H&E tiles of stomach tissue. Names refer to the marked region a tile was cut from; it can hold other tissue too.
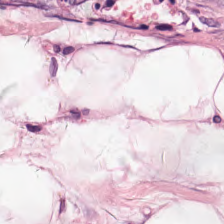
Tissue type: adipose tissue.
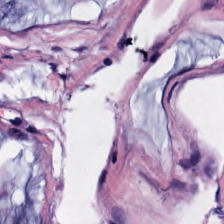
Tissue type: mucin.
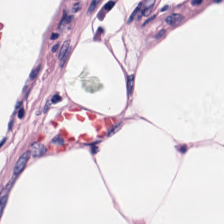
Tissue type: adipose tissue.
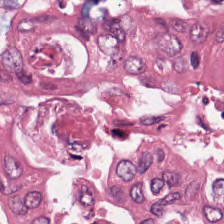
Tissue type: tumor epithelium.
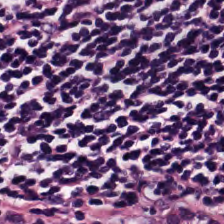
Tissue type: lymphocyte aggregate.
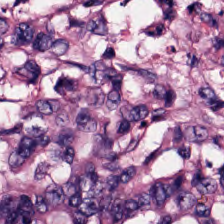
Tissue type: tumor epithelium.